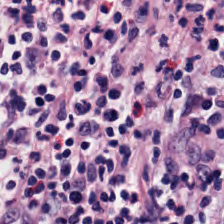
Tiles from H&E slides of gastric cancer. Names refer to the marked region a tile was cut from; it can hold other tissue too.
Tissue class: lymphocyte aggregate.
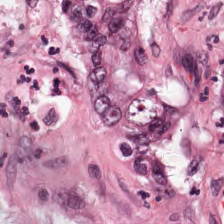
Tissue class: tumor epithelium.
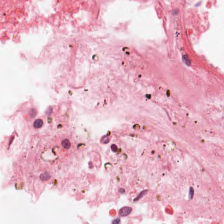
Tissue class: debris.
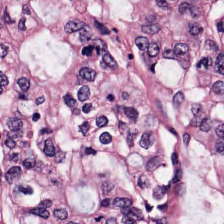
Tissue class: tumor epithelium.